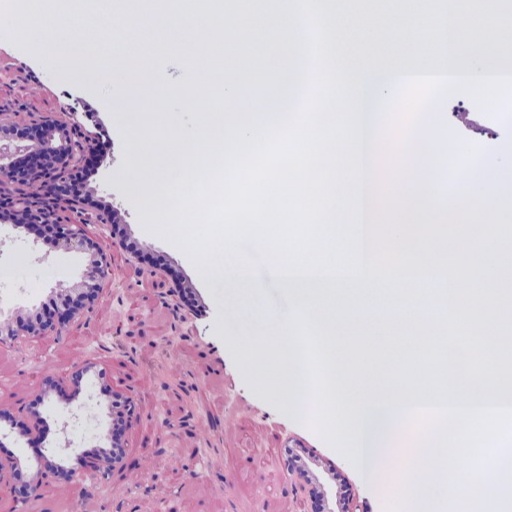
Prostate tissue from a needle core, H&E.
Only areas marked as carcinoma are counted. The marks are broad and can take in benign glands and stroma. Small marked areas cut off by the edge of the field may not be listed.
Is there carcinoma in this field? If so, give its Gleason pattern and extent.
No carcinoma. Benign prostate.